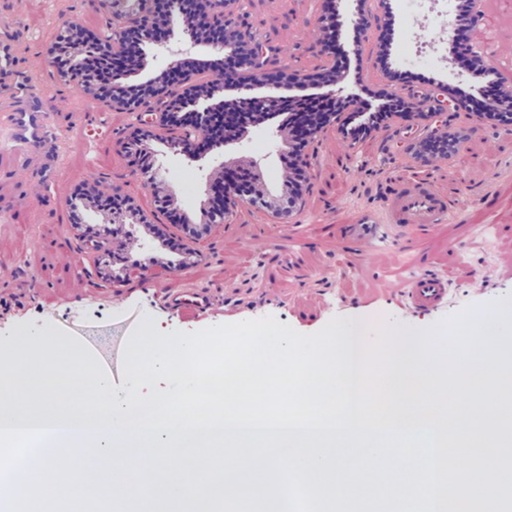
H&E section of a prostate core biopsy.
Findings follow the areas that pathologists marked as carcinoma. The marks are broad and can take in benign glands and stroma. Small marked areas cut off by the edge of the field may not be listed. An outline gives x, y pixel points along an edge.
No carcinoma. Benign prostate.